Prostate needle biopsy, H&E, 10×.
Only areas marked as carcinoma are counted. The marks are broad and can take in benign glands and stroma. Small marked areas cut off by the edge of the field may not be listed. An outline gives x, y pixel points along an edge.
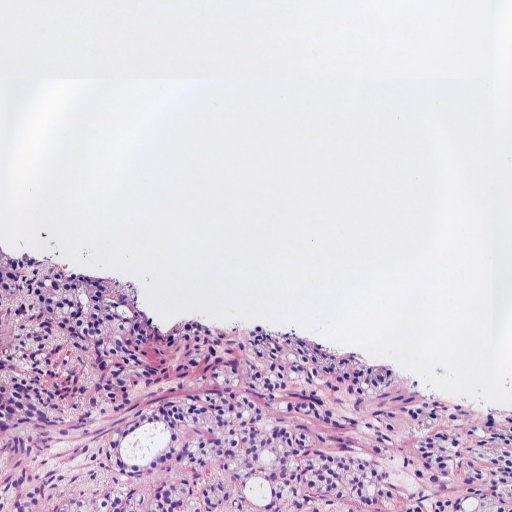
Diagnosis: adenocarcinoma
Gleason pattern 4: about 85% of the tissue
Cribriform pattern: absent.
Pattern 4:
0,269 0,511 511,511 511,431 281,353 114,348 82,297